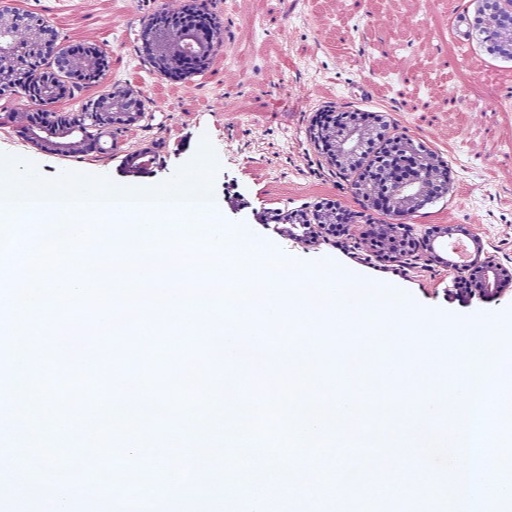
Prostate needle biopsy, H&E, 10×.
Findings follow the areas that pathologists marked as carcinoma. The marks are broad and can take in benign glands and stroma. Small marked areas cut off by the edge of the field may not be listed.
Prostatic adenocarcinoma, Gleason pattern 3 in about 70% of the tissue.